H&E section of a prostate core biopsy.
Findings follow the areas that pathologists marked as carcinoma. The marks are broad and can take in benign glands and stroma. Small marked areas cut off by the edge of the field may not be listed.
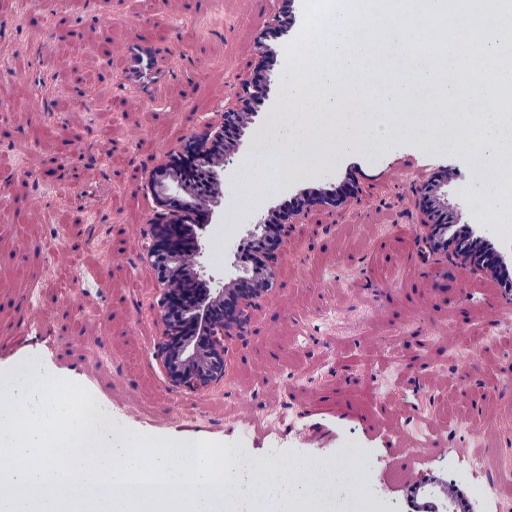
No carcinoma. Benign prostate.